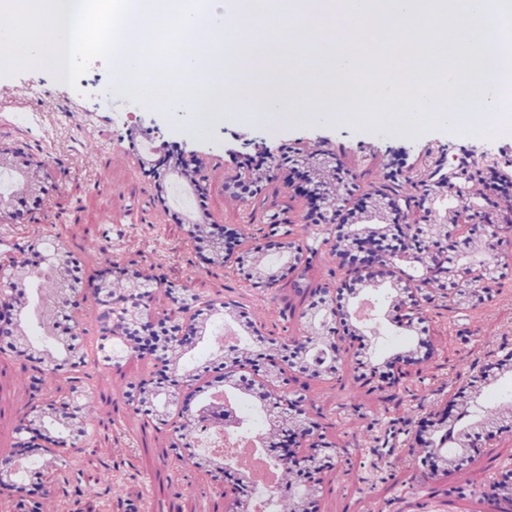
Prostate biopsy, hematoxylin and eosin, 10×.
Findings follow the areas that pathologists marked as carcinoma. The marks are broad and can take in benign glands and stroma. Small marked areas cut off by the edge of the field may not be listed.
Prostatic adenocarcinoma, Gleason pattern 4 in about 75% of the tissue.